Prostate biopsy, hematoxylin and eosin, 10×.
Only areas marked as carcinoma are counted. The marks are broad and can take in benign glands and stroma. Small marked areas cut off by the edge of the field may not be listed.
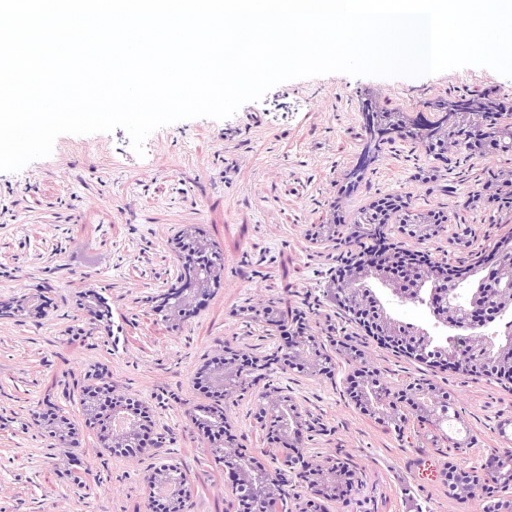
Prostatic adenocarcinoma, Gleason pattern 4 in about 45% and pattern 3 in under 5% of the tissue.
Cribriform pattern: absent.